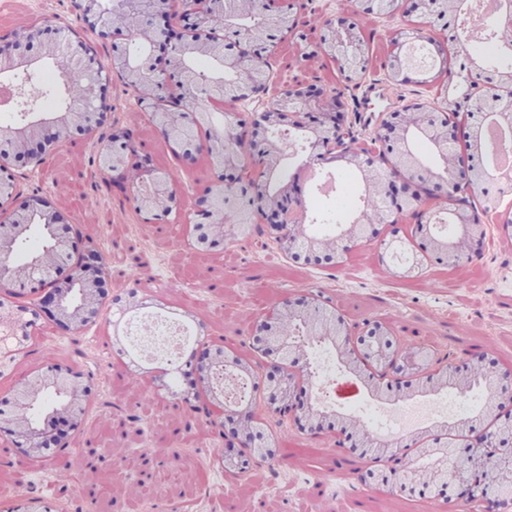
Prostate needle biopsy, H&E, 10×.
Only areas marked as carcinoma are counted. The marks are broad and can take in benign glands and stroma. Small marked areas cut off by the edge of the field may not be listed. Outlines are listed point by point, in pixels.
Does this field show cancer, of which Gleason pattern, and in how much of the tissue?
Yes: adenocarcinoma, Gleason pattern 3.
Pattern 3 in nearly all of the tissue.
Pattern 3:
0,33 22,480 0,511 66,511 47,464 103,372 277,498 511,511 511,62 474,56 511,53 511,0 64,0 68,23